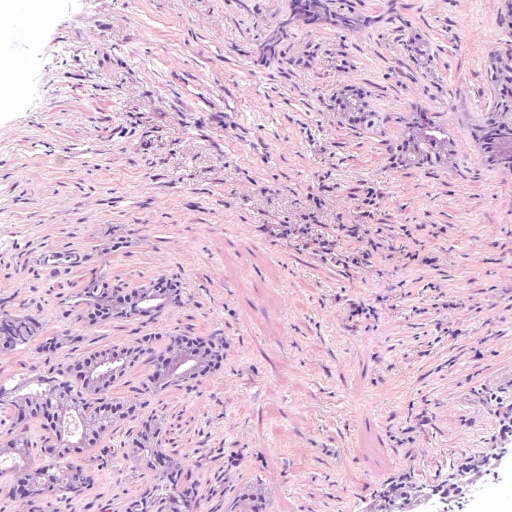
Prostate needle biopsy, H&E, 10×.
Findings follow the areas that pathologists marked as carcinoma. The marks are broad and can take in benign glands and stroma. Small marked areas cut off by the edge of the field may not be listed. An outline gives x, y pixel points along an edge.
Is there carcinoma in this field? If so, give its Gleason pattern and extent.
Yes: adenocarcinoma of the prostate, Gleason pattern 4.
Pattern 4 in about 45% of the tissue.
Cribriform pattern: absent.
Pattern 4:
0,243 0,511 293,511 240,436 249,344 233,285 159,249
248,0 241,57 259,93 341,169 461,223 479,264 511,283 511,0